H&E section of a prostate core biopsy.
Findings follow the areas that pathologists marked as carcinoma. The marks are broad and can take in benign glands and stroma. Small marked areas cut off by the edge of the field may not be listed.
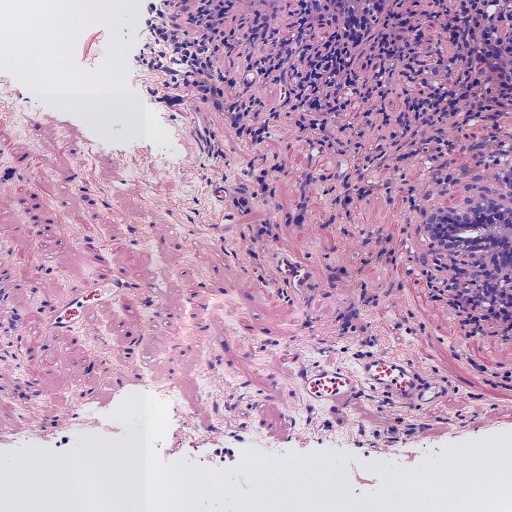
No carcinoma. Benign prostate.